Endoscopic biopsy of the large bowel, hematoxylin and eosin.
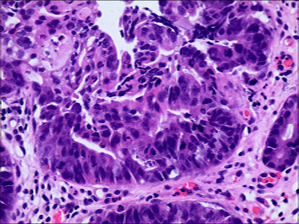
Impression: adenocarcinoma.